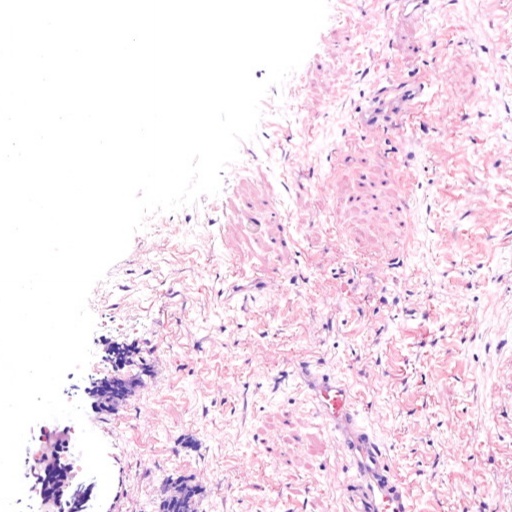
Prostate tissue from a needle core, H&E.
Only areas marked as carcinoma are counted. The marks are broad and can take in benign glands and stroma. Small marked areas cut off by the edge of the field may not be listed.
Adenocarcinoma of the prostate, Gleason pattern 5 in under 5% of the tissue.